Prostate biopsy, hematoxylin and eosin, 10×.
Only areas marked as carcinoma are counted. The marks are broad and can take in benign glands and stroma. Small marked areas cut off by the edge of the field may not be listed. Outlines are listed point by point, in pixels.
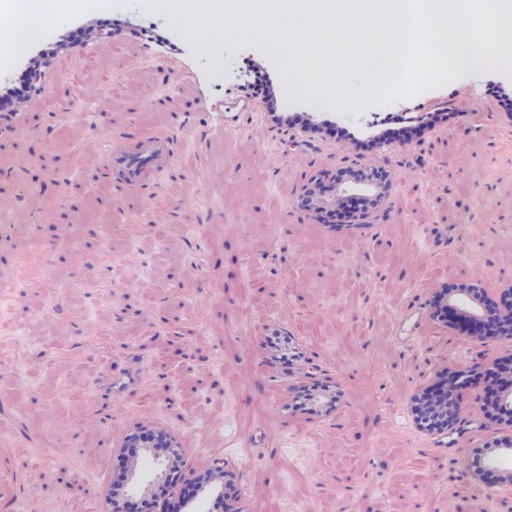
Benign prostatic tissue; no carcinoma.